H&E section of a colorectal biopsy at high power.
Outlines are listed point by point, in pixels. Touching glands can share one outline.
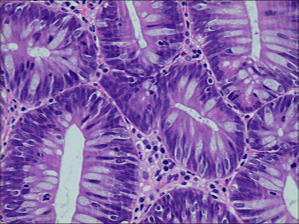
Glands:
(0, 0) (0, 84) (18, 88) (21, 99) (36, 101) (94, 71) (94, 41) (70, 14) (48, 11) (30, 0)
(94, 87) (77, 87) (23, 115) (8, 170) (0, 171) (0, 223) (121, 223) (131, 215) (135, 145) (119, 112)
(102, 0) (95, 29) (111, 58) (102, 85) (141, 131) (157, 122) (189, 169) (227, 175) (243, 154) (238, 116) (200, 65) (159, 72) (183, 38) (176, 0)
(141, 222) (236, 223) (236, 219) (222, 203) (200, 190) (185, 187) (169, 191) (160, 197)
(186, 0) (193, 35) (212, 74) (242, 111) (298, 86) (298, 0)
(297, 95) (273, 101) (251, 120) (250, 144) (258, 152) (230, 190) (244, 223) (298, 223)
The findings are those of low-grade dysplasia (intraepithelial neoplasia).